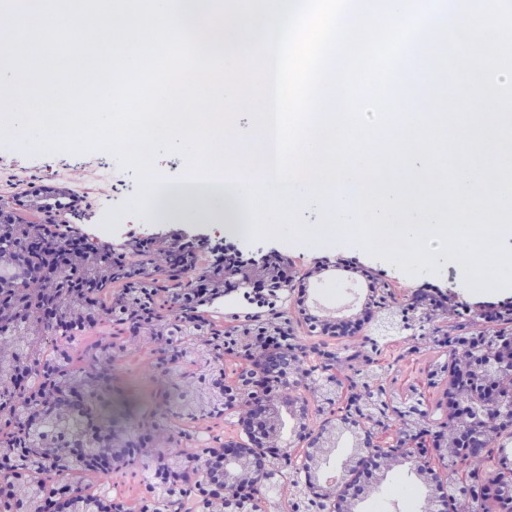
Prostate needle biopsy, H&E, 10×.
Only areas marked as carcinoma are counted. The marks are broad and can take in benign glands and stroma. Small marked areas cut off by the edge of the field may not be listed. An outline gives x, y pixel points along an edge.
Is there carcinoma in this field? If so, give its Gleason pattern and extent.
Yes: adenocarcinoma of the prostate, Gleason pattern 4.
Pattern 4 in nearly all of the tissue.
Pattern 4:
0,180 0,511 361,511 393,471 417,511 511,511 511,314 211,231 82,244